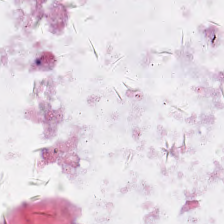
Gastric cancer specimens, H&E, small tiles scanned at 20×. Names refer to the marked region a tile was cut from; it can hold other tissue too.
Mucin.
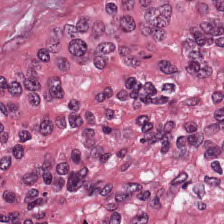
Tumor epithelium.
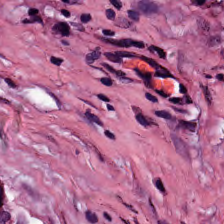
Stroma.
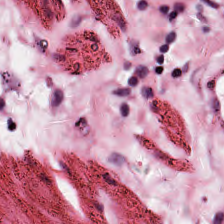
Smooth muscle.
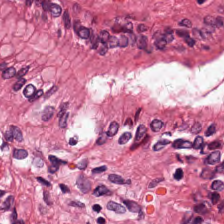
Normal gastric mucosa.
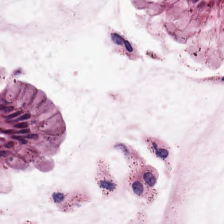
Mucin.
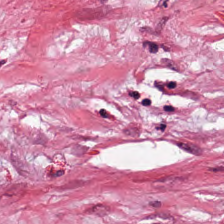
Stroma.
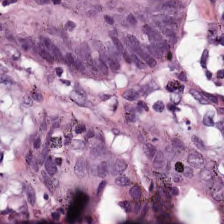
Tumor epithelium.